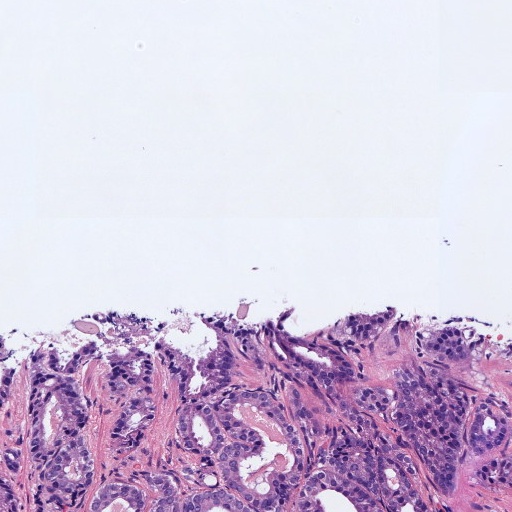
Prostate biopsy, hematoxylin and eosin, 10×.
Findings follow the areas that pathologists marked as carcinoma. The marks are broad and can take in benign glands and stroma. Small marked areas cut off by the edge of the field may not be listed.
Diagnosis: adenocarcinoma
Gleason pattern 3: nearly all of the tissue